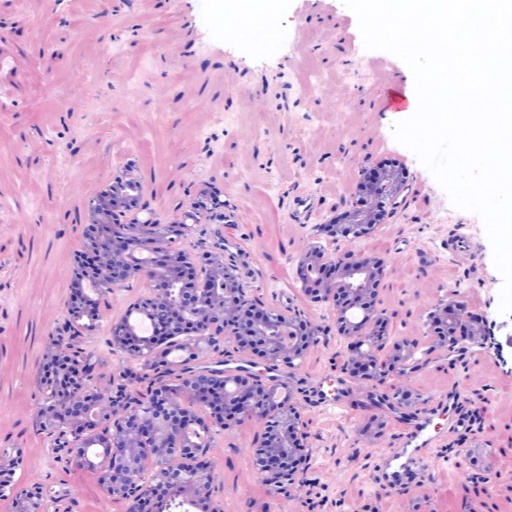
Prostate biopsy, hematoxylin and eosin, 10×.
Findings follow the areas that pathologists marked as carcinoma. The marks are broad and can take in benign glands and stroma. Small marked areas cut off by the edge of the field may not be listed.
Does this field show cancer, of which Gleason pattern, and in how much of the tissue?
Yes: adenocarcinoma of the prostate, Gleason pattern 4.
Pattern 4 in about 65% of the tissue.